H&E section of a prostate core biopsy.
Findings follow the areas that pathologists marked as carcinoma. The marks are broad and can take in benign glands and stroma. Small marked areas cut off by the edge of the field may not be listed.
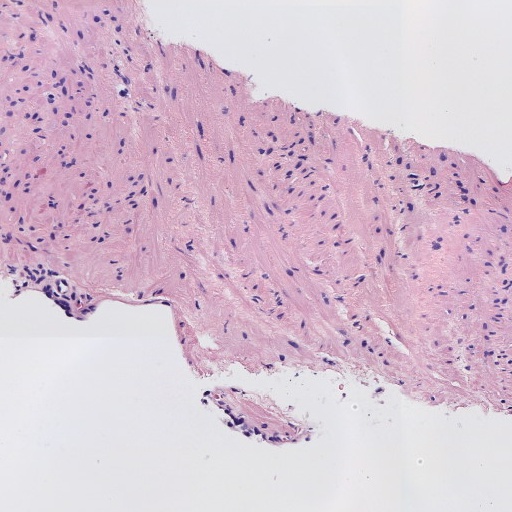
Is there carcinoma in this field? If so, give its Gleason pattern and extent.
No carcinoma. Benign prostate.